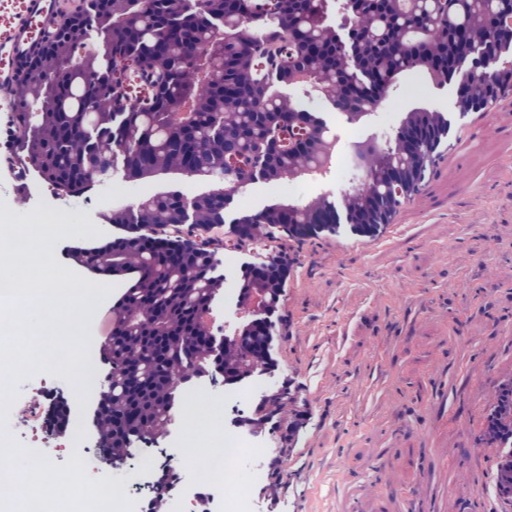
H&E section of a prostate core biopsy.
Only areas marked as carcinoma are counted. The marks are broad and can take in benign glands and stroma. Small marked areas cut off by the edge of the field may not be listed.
Adenocarcinoma of the prostate, Gleason pattern 4 in about 60% of the tissue.
There is a cribriform component.